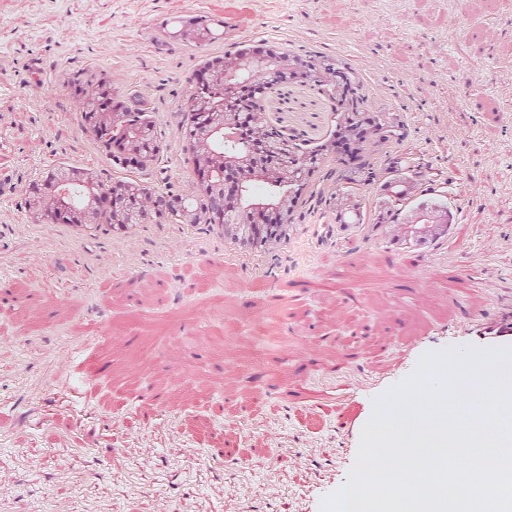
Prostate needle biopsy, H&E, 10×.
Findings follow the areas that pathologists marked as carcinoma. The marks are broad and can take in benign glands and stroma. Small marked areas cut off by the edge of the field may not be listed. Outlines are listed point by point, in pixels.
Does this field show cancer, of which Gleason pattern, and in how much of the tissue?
Yes: adenocarcinoma, Gleason pattern 4.
Pattern 4 in about 25% of the tissue.
Cribriform pattern: absent.
Pattern 4:
451,231 443,203 430,195 420,175 386,173 395,159 414,152 405,149 414,144 407,129 350,114 325,144 296,148 269,131 261,111 268,87 315,88 342,110 359,87 356,91 350,71 314,49 240,47 193,70 181,109 182,143 195,179 191,196 178,191 184,163 177,155 163,158 167,136 160,101 149,91 123,90 118,75 104,64 81,68 57,96 71,101 79,128 106,164 15,167 0,175 0,200 14,200 24,218 65,223 101,238 167,216 186,233 215,226 230,243 254,250 279,247 294,228 307,226 312,245 326,248 372,223 392,248 418,255 437,248